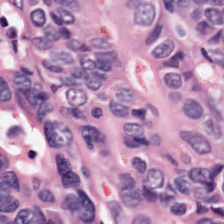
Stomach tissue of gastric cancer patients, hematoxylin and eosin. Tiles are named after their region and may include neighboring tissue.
Tissue class: tumor epithelium.
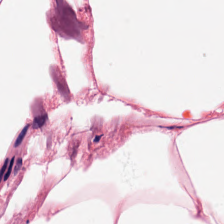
Tissue class: adipose tissue.
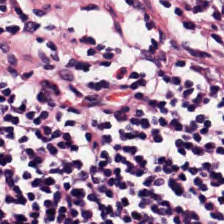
Tissue class: lymphocyte aggregate.
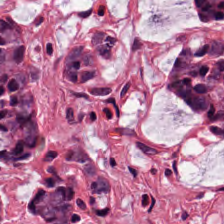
Tissue class: tumor epithelium.